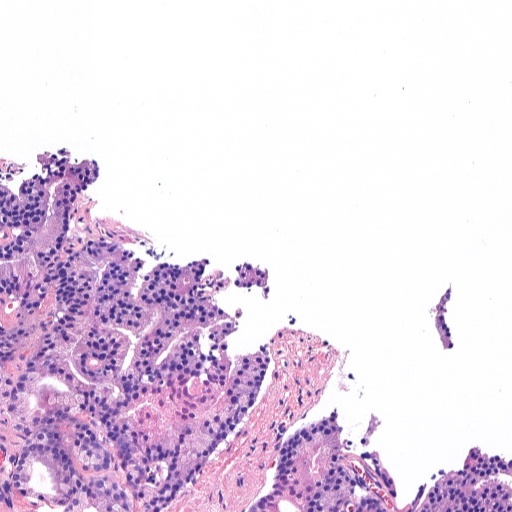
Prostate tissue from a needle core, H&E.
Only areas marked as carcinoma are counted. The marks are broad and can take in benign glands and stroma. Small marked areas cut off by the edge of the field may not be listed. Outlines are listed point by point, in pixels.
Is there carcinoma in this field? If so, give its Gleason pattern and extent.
Yes: prostatic adenocarcinoma, Gleason pattern 4.
Pattern 4 in about 65% of the tissue.
No cribriform glands.
Pattern 4:
(66, 162) (0, 189) (0, 511) (158, 511) (255, 408) (281, 351) (231, 352) (218, 277) (189, 263) (128, 302) (108, 225) (70, 210)